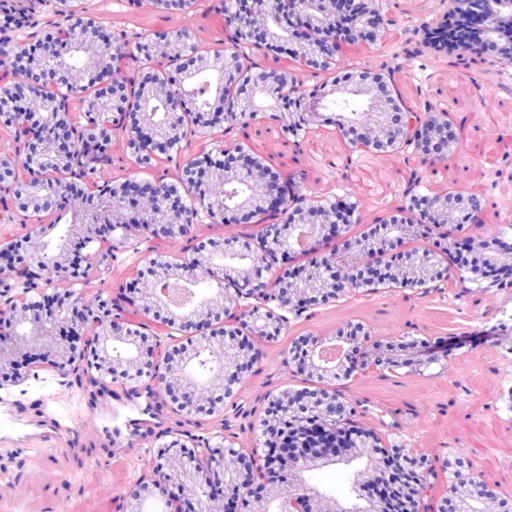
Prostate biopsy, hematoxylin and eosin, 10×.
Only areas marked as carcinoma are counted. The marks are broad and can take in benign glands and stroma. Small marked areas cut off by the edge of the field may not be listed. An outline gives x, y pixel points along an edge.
Adenocarcinoma of the prostate, Gleason pattern 3 in nearly all of the tissue.
Pattern 3:
0,0 0,386 77,422 114,511 511,511 511,218 438,72 379,53 393,5